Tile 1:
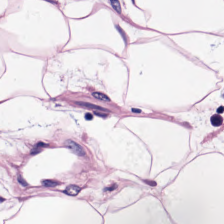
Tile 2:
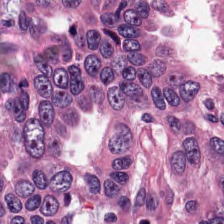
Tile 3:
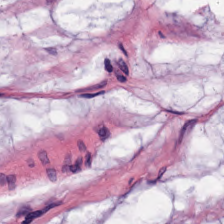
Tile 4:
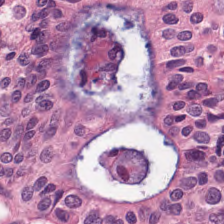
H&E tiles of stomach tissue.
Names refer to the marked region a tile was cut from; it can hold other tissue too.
Tile 1: adipose tissue.
Tile 2: tumor epithelium.
Tile 3: mucin.
Tile 4: tumor epithelium.